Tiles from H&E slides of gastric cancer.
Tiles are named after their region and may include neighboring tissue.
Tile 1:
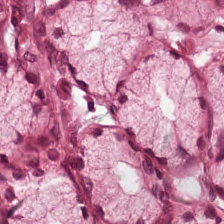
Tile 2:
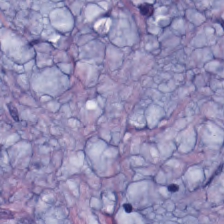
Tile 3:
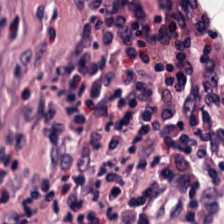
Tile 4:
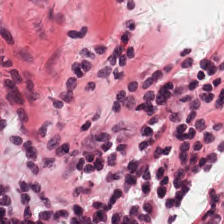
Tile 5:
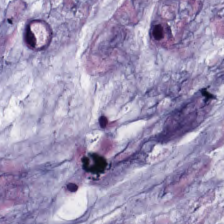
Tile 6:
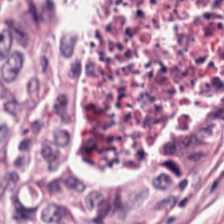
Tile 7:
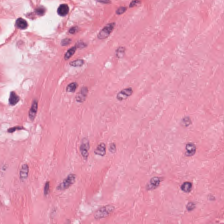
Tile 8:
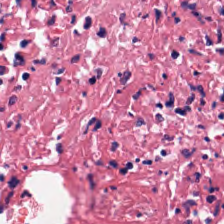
Tile 1: normal mucosa.
Tile 2: mucus.
Tile 3: lymphocyte aggregate.
Tile 4: lymphocyte aggregate.
Tile 5: mucus.
Tile 6: debris.
Tile 7: muscle.
Tile 8: debris.